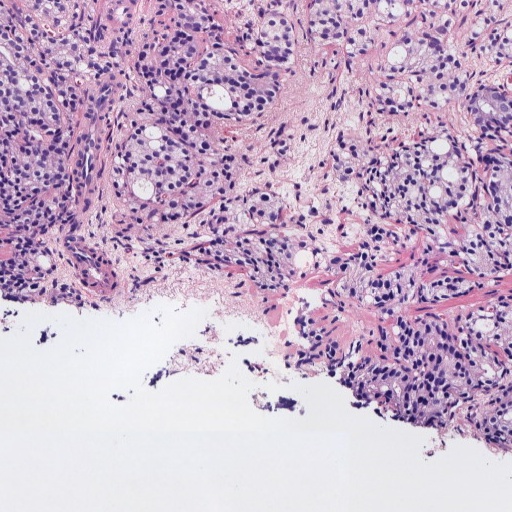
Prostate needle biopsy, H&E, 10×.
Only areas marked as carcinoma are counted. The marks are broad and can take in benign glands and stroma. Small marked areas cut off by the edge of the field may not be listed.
Adenocarcinoma of the prostate, Gleason pattern 4 in about 90% of the tissue.
No cribriform glands.